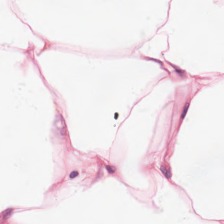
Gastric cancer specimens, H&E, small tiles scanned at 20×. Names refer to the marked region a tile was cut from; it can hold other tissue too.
Adipose tissue.
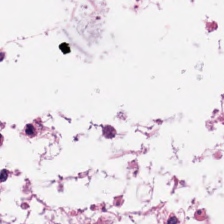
Debris.
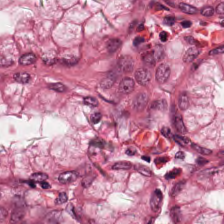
Normal mucosa.
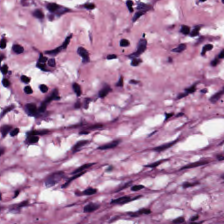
Stroma.
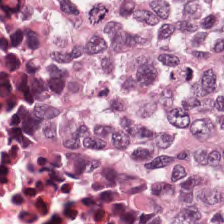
Tumor epithelium.
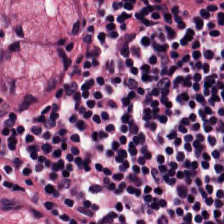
Lymphocyte aggregate.
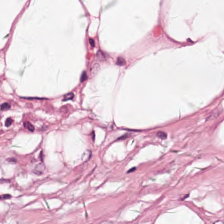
Adipose tissue.
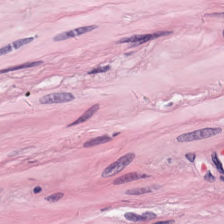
Muscle.